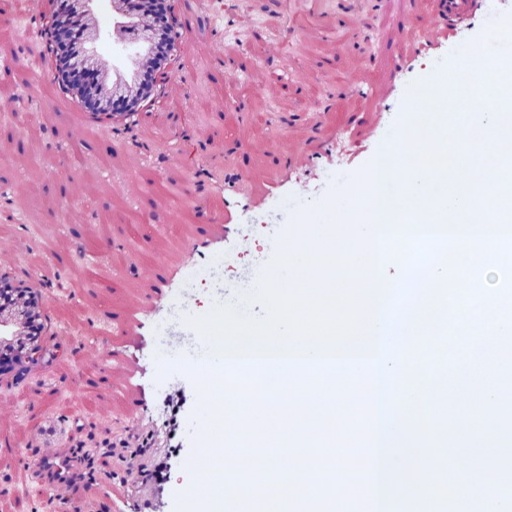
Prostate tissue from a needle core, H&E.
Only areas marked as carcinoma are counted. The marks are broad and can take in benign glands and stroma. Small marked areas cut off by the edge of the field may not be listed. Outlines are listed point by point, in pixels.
No carcinoma. Benign prostate.